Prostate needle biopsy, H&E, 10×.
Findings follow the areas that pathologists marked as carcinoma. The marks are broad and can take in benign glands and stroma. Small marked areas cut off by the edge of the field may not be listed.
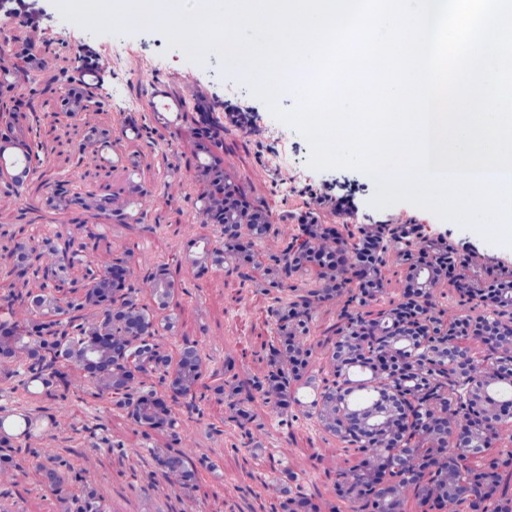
Diagnosis: prostatic adenocarcinoma
Gleason pattern 4: nearly all of the tissue